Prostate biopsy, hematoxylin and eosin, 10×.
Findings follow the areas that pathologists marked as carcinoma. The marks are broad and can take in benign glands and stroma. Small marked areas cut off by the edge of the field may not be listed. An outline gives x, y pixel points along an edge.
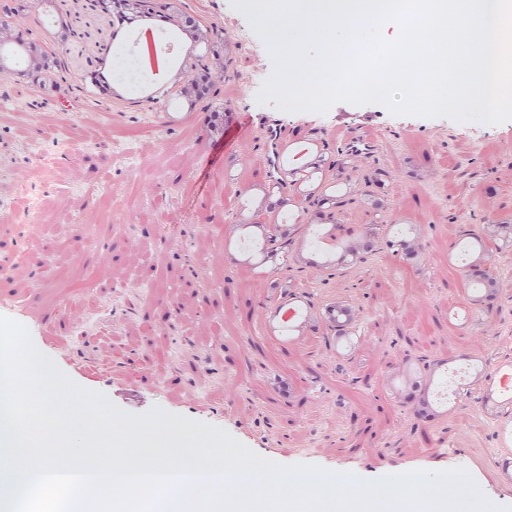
Adenocarcinoma of the prostate, Gleason pattern 4 in about 30% of the tissue.
Pattern 4:
0,27 0,73 35,97 52,102 81,97 144,113 163,128 195,122 229,155 227,174 238,192 232,204 234,224 224,238 224,255 265,282 260,299 270,308 266,328 279,347 306,333 326,339 334,361 348,363 360,353 379,355 366,340 359,308 329,299 321,304 322,316 317,314 313,320 311,296 284,287 282,281 292,253 302,266 351,270 380,258 412,283 430,274 434,254 428,224 414,209 393,214 373,235 351,244 338,232 347,209 360,207 374,214 388,209 396,180 393,167 374,164 371,186 359,187 347,178 330,180 326,176 333,157 317,138 294,142 278,158 281,180 291,193 274,204 267,196 271,179 250,179 247,153 238,146 247,115 242,97 205,67 203,40 185,18 144,8 119,8 106,0 72,0 71,7 68,0 29,0 25,8 28,27 24,21 16,29
481,219 479,227 466,225 457,230 446,249 447,264 461,280 461,296 441,307 441,318 450,333 473,340 472,353 416,359 384,352 391,363 382,370 390,406 396,411 408,408 420,424 455,415 474,387 483,390 485,419 503,424 497,470 511,486 511,358 483,354 476,335 484,331 489,318 495,318 505,298 503,284 492,269 498,255 511,250 511,214